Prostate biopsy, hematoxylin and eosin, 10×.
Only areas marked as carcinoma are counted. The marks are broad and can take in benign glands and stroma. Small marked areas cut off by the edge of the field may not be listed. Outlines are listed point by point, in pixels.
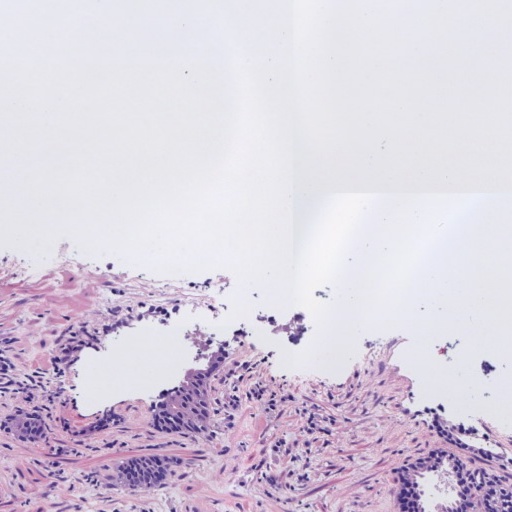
Adenocarcinoma, Gleason pattern 3 in about 25% of the tissue.
Pattern 3:
0,347 0,440 19,456 109,476 129,511 177,511 179,492 170,469 197,453 208,436 212,406 237,375 240,357 234,348 203,357 170,389 143,401 80,410 68,405 65,394 39,389